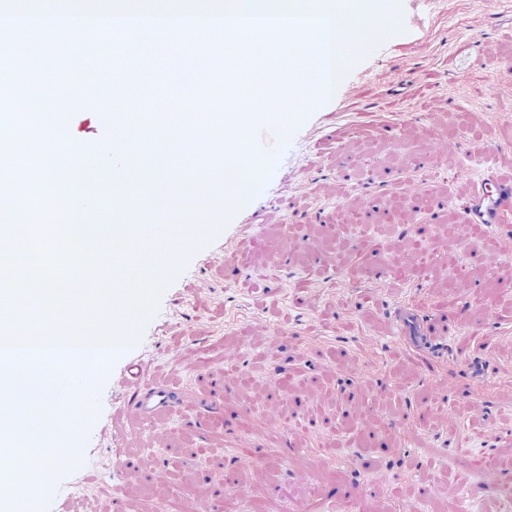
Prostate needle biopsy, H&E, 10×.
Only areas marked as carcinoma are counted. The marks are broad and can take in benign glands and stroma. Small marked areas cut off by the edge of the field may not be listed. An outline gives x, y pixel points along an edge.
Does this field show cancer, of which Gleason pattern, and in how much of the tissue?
Benign prostatic tissue; no carcinoma.